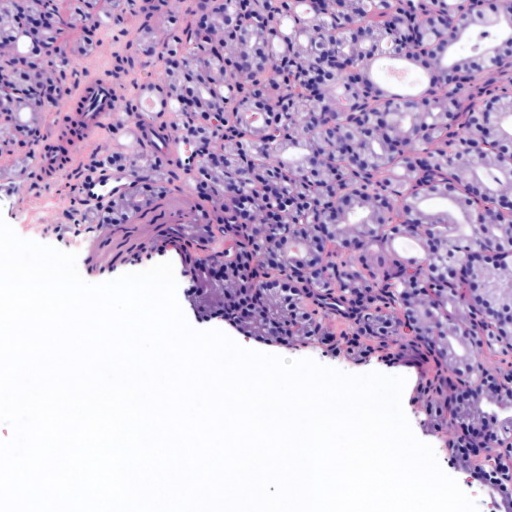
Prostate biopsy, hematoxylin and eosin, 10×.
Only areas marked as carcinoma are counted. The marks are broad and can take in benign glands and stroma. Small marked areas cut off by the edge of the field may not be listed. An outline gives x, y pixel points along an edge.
Diagnosis: adenocarcinoma
Gleason pattern 4: about 90% of the tissue
Pattern 4:
0,0 0,157 28,210 101,208 104,248 170,235 234,332 293,312 449,357 477,305 507,358 444,422 511,488 511,100 484,134 460,86 511,65 511,0